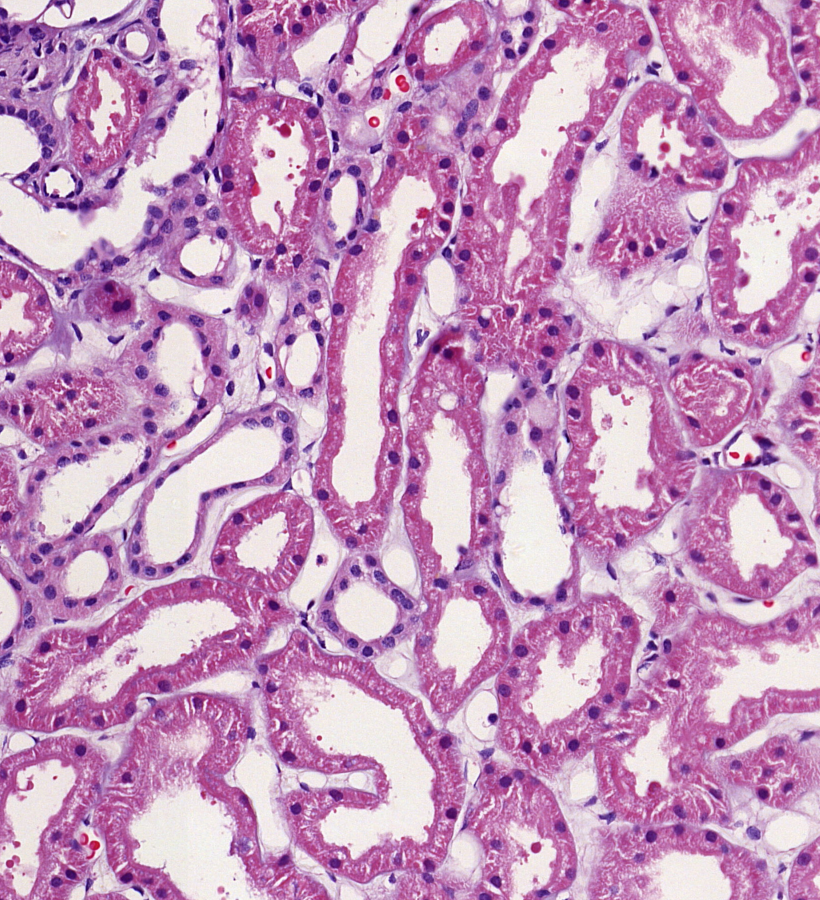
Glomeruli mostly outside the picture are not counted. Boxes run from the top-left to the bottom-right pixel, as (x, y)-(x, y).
Kidney tissue section.
No whole glomerulus in this field.